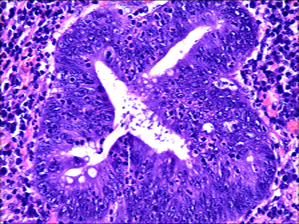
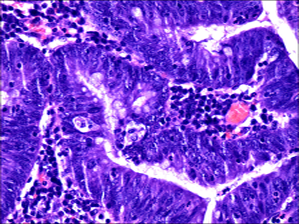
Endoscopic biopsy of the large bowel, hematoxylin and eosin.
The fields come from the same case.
Diagnosis: high-grade dysplasia (intraepithelial neoplasia).